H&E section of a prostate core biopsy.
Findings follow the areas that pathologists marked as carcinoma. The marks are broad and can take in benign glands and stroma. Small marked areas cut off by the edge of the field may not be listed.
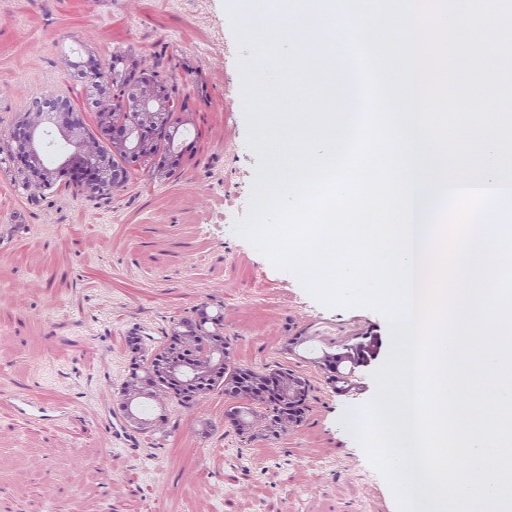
Diagnosis: prostatic adenocarcinoma
Gleason pattern 4: about 35% of the tissue